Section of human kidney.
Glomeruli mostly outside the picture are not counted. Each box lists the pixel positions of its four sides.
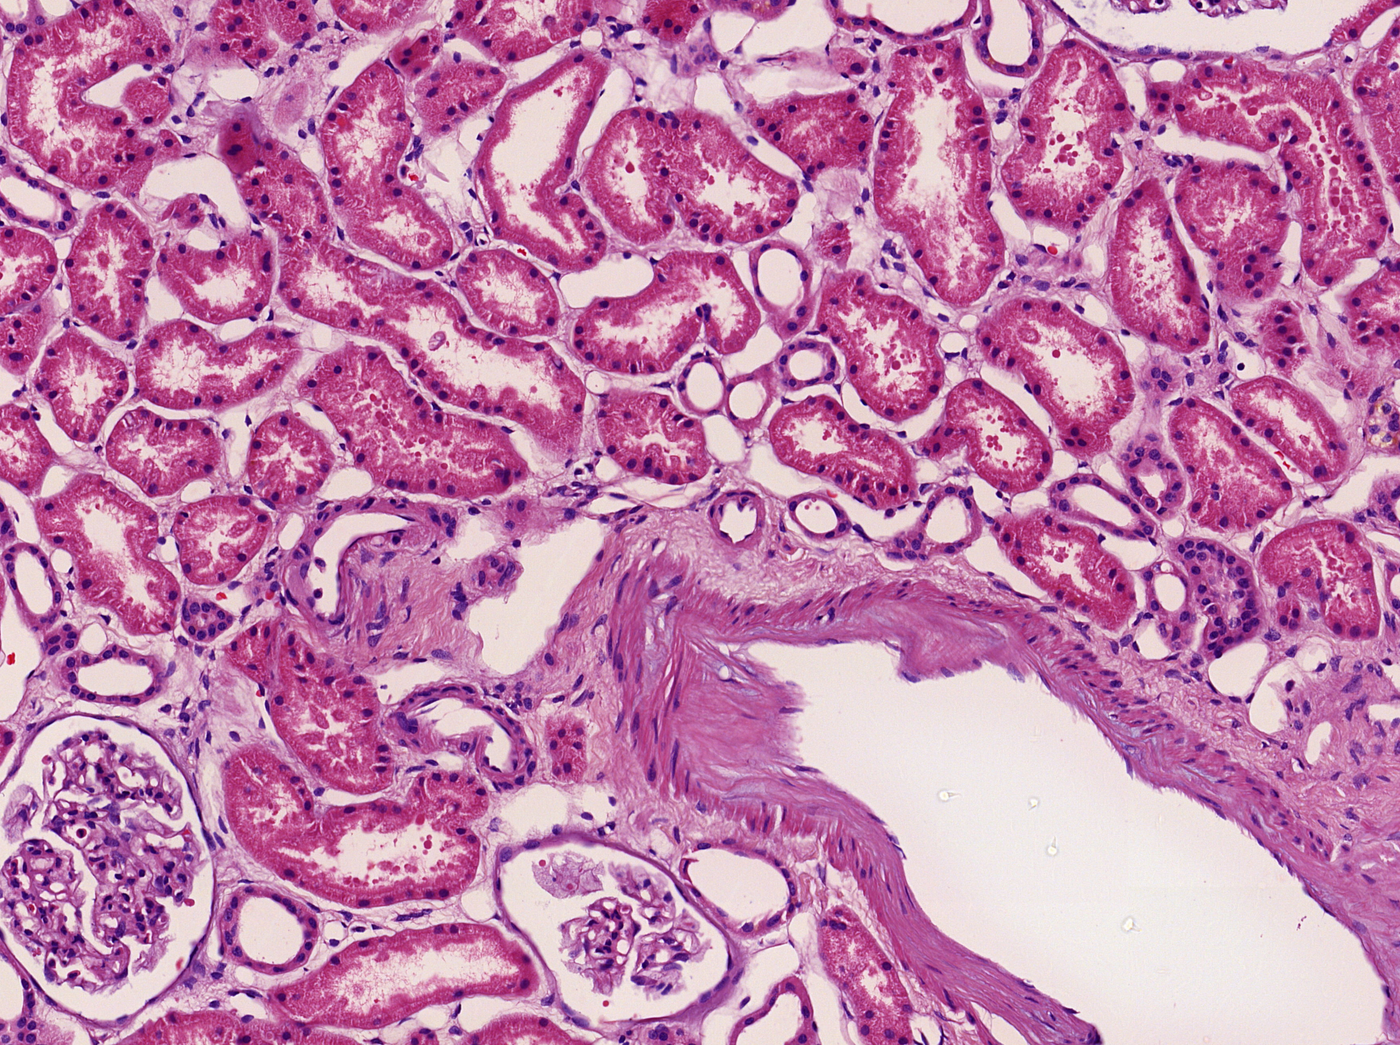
Non-sclerosed glomerulus: left=0, top=703, right=228, bottom=1040 (cut by the edge)
Non-sclerosed glomerulus: left=489, top=813, right=745, bottom=1040
2 glomeruli, none sclerotic.